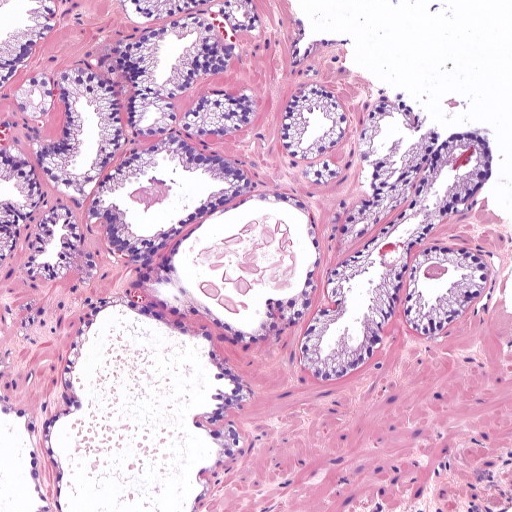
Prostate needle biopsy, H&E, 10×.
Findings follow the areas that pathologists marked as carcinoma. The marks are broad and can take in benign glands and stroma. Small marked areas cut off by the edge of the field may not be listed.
Adenocarcinoma of the prostate, Gleason pattern 3 in about 80% of the tissue.